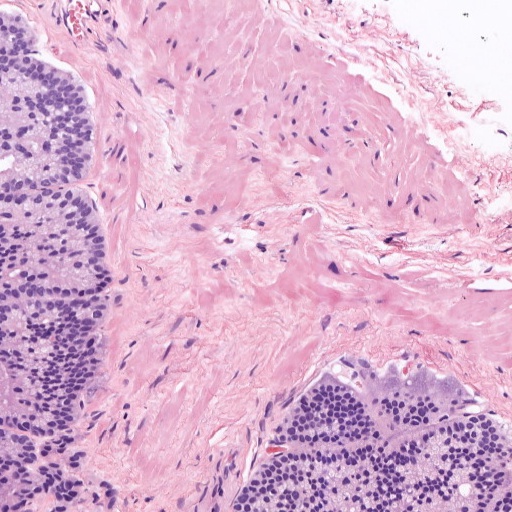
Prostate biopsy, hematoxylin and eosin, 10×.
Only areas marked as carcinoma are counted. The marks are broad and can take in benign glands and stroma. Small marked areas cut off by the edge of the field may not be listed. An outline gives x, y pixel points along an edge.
Prostatic adenocarcinoma, Gleason pattern 4 in about 30% of the tissue.
There is a cribriform component.
Pattern 4:
(0, 10) (0, 511) (42, 511) (46, 497) (73, 509) (90, 485) (63, 461) (109, 360) (118, 257) (87, 182) (93, 102) (35, 30)
(226, 509) (511, 511) (511, 425) (438, 362) (343, 355) (274, 420)